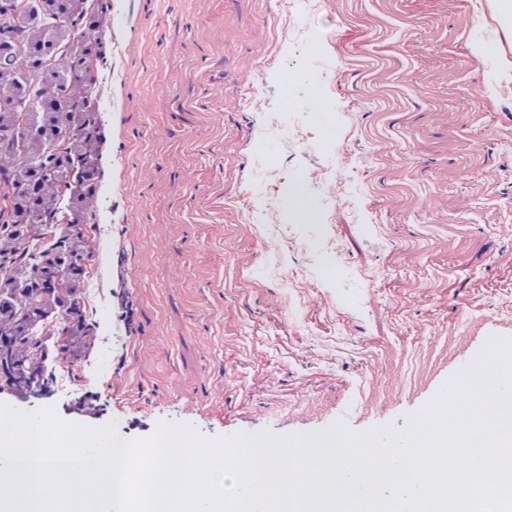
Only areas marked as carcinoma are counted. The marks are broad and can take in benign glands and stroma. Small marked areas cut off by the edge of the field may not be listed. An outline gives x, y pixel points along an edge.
H&E section of a prostate core biopsy.
Diagnosis: prostatic adenocarcinoma
Gleason pattern 5: about 15% of the tissue
Pattern 5:
87,0 0,0 0,387 69,378 61,245 78,208